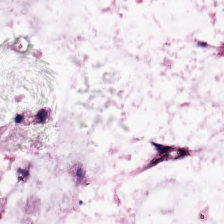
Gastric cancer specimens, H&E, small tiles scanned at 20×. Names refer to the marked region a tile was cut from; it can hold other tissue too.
Tissue class: mucin.
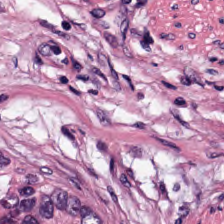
Tissue class: stroma.
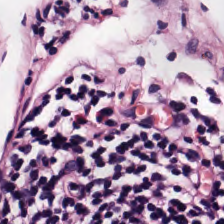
Tissue class: lymphocyte aggregate.
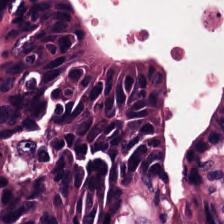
Tissue class: tumor epithelium.
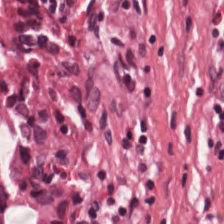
Tissue class: stroma.
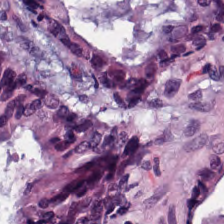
Tissue class: tumor epithelium.